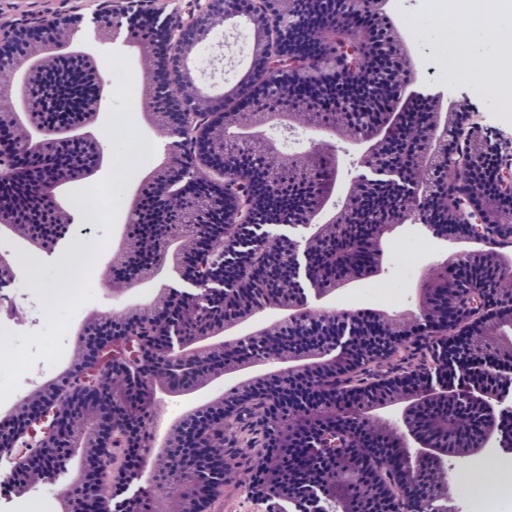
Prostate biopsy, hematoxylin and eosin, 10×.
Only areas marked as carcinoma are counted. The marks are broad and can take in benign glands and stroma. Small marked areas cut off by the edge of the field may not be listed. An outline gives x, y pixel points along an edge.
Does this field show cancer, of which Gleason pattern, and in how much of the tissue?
Yes: adenocarcinoma of the prostate, Gleason pattern 4.
Pattern 4 in nearly all of the tissue.
Cribriform pattern: absent.
Pattern 4:
0,0 5,232 47,258 114,83 95,47 135,51 160,141 99,304 0,426 0,492 453,511 451,469 511,452 511,152 408,86 381,0